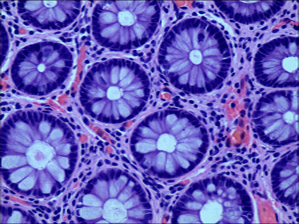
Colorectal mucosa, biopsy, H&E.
Findings: bland colorectal crypts without dysplasia.